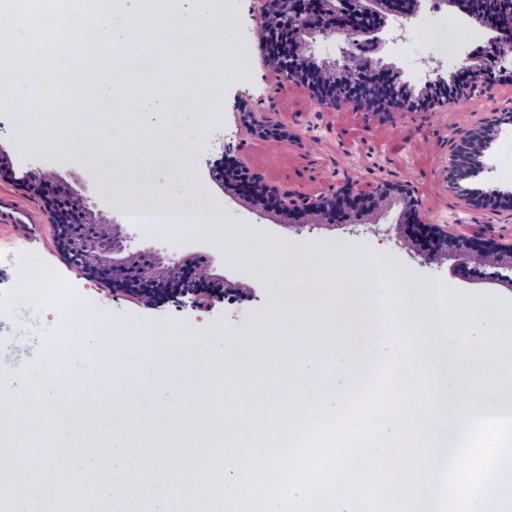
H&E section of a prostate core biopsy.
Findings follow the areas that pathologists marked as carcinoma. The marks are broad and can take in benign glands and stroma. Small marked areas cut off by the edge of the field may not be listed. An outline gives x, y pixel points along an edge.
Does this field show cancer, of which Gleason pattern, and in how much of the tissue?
No carcinoma. Benign prostate.